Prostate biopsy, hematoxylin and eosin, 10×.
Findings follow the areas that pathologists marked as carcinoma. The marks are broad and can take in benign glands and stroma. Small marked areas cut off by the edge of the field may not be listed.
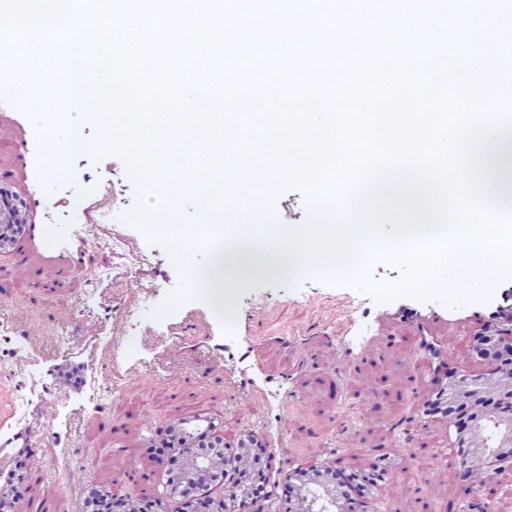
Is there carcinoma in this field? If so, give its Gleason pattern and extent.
Yes: adenocarcinoma of the prostate, Gleason pattern 3.
Pattern 3 in about 15% of the tissue.